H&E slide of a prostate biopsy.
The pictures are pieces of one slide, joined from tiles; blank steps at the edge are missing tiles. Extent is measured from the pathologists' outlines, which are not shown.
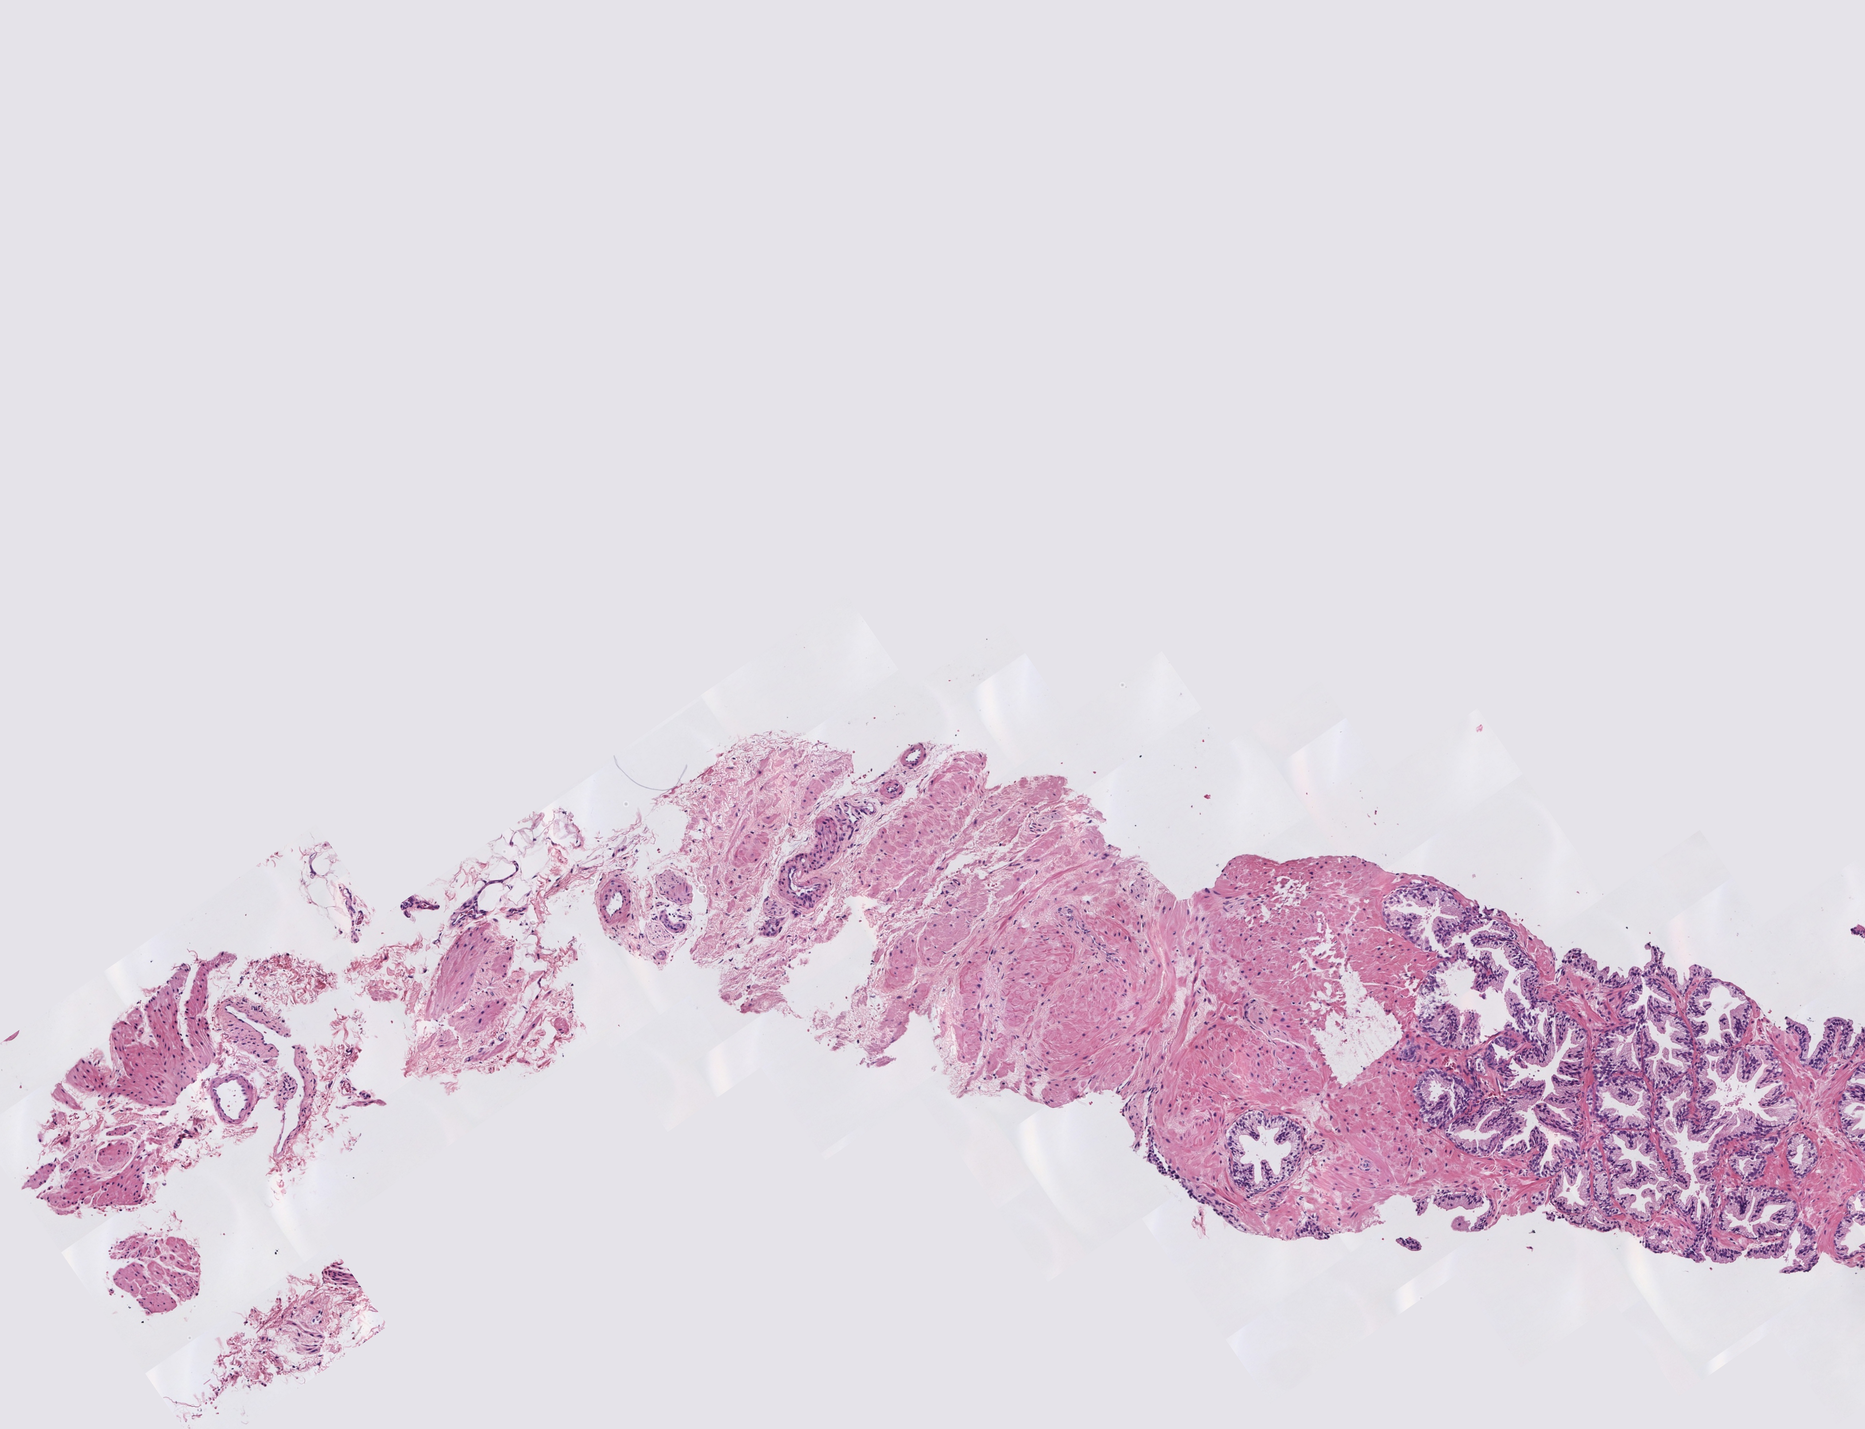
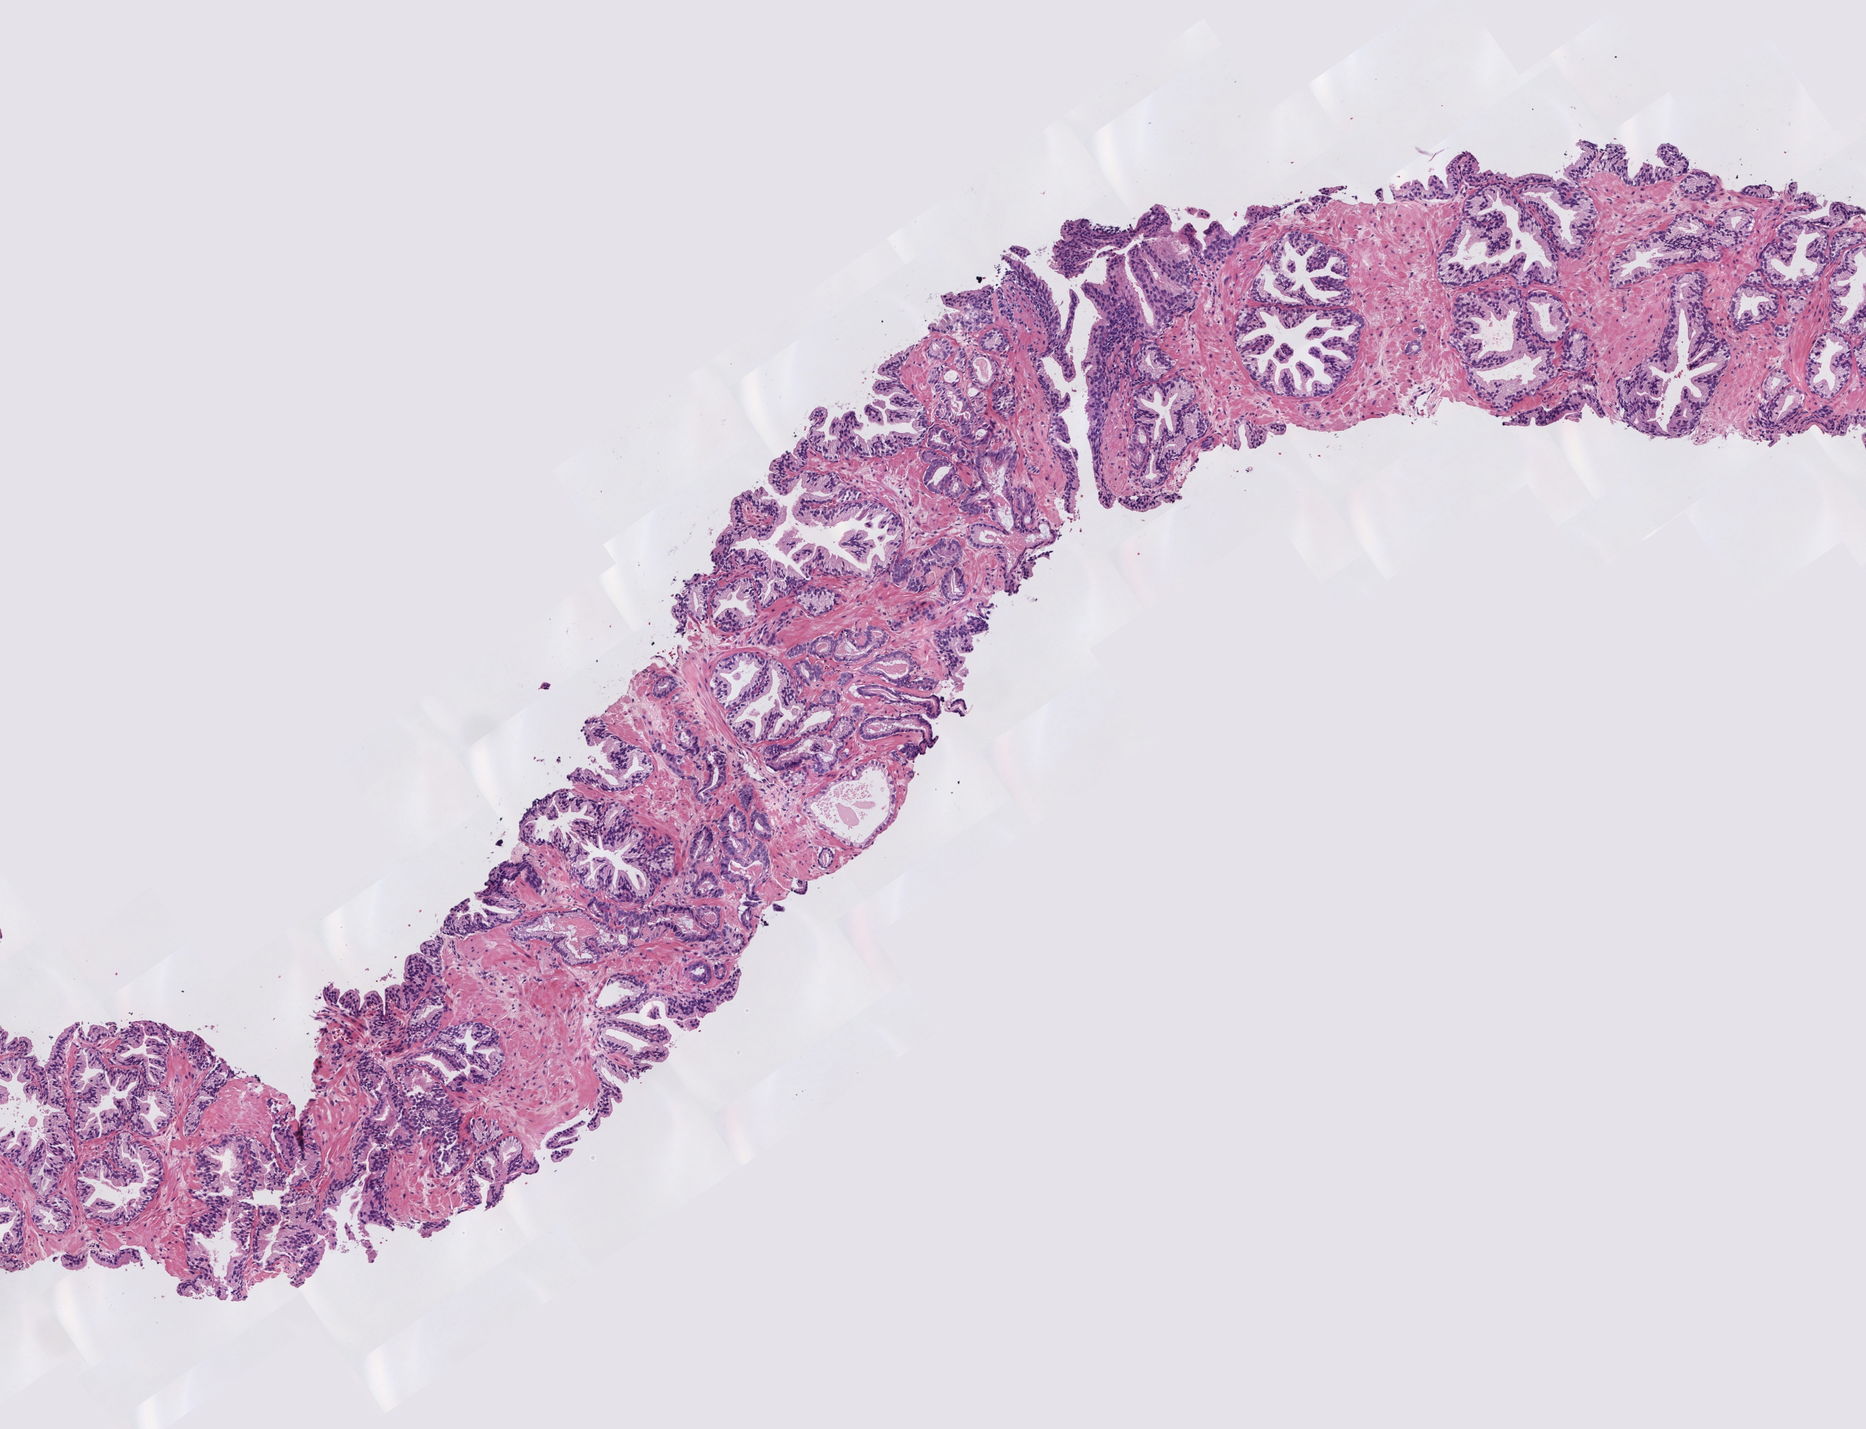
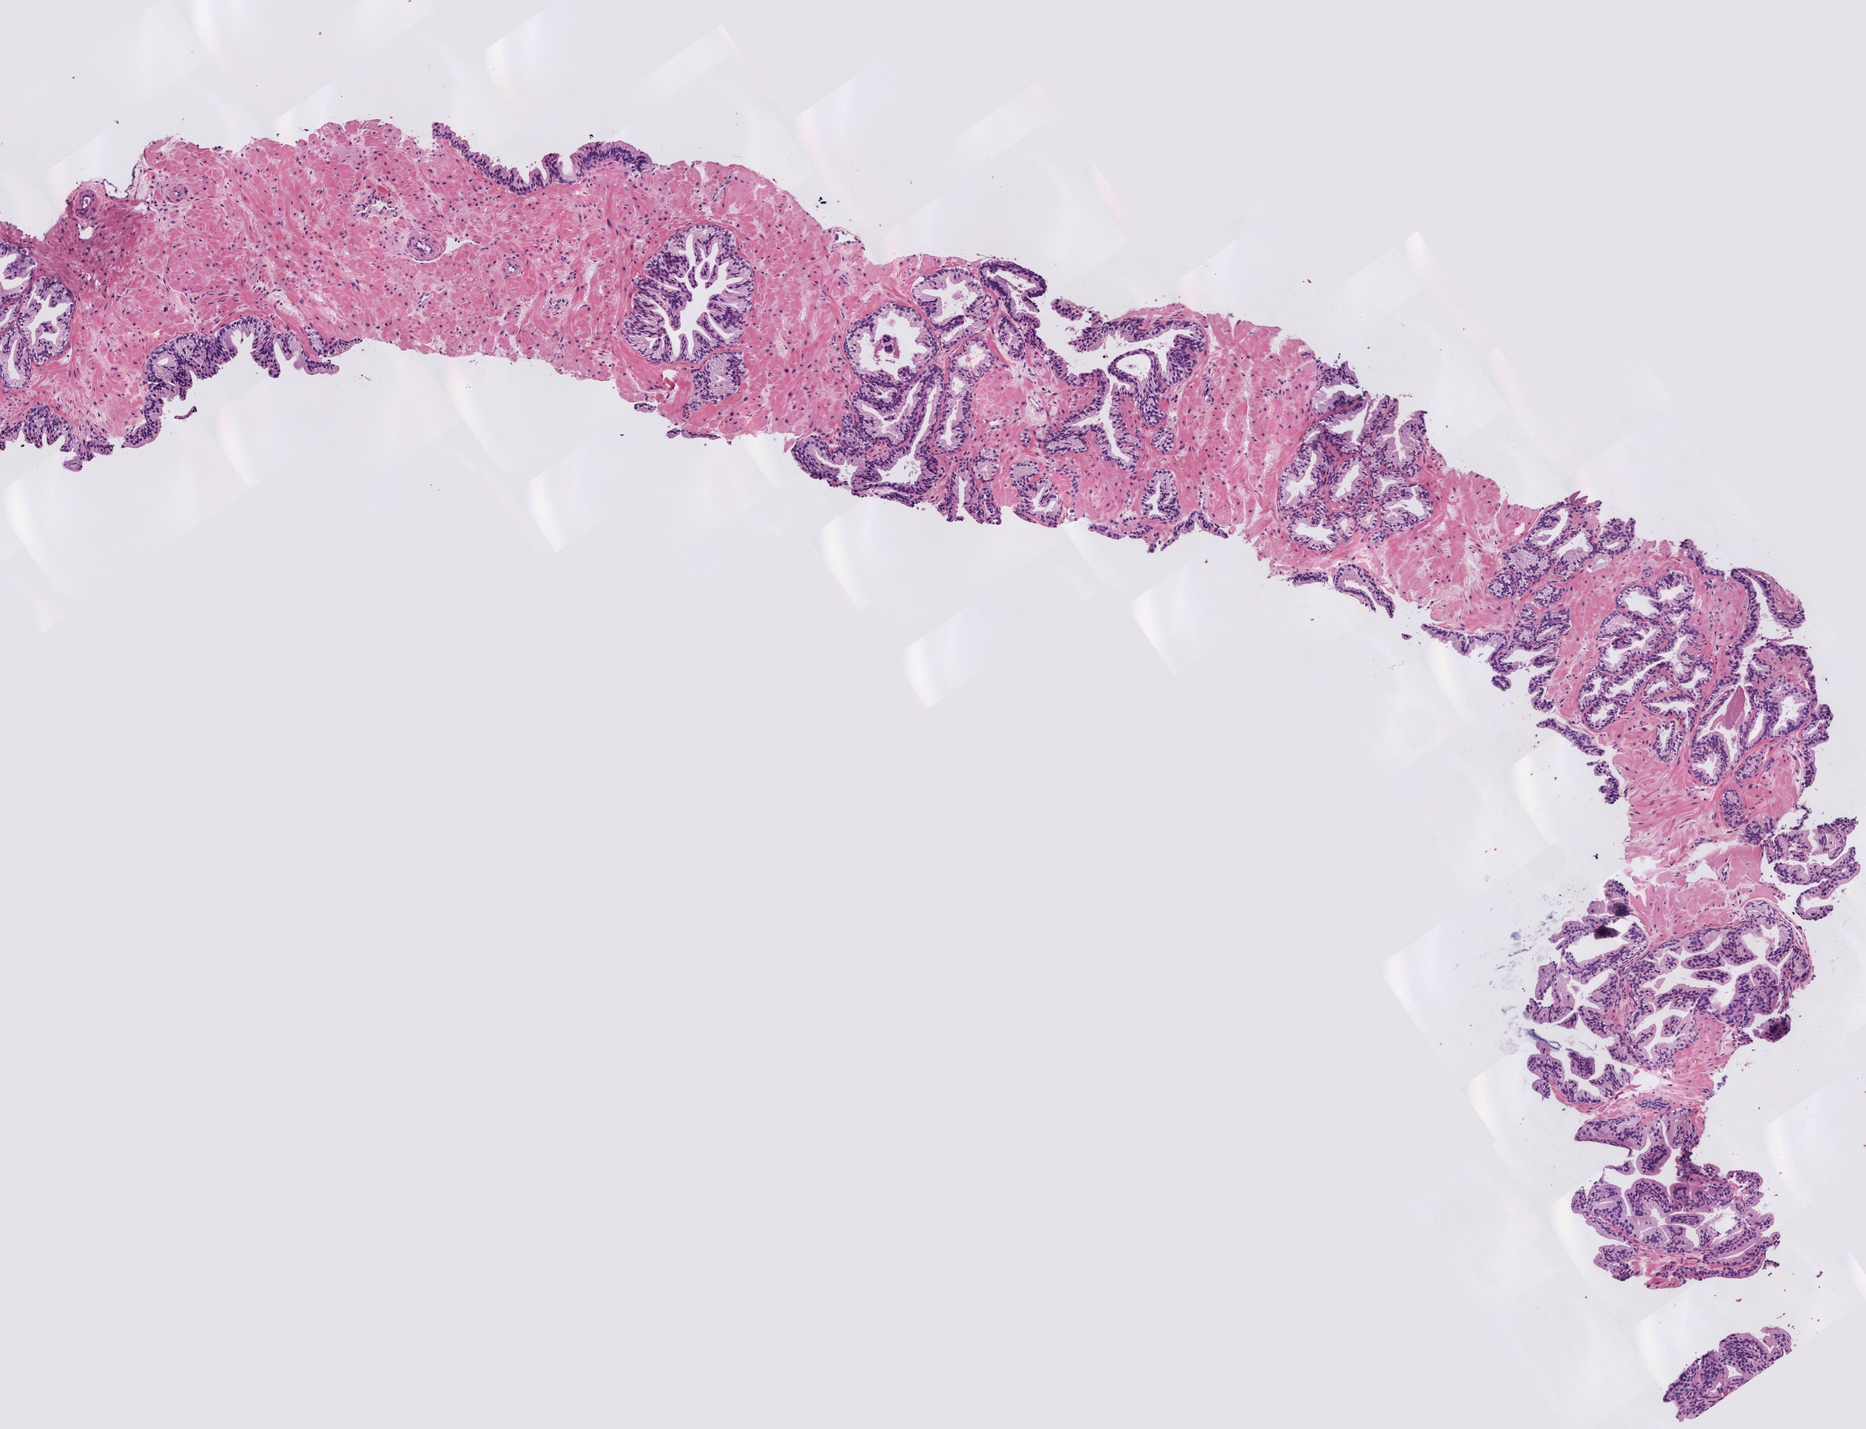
Adenocarcinoma, Gleason score 3+4=7, grade group 2.
Carcinoma involves under 5% of the tissue.
Pattern 4 makes up about 10% of the tumor.